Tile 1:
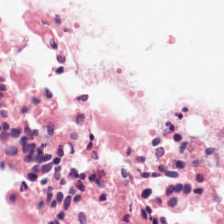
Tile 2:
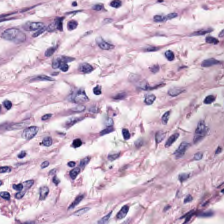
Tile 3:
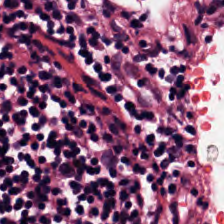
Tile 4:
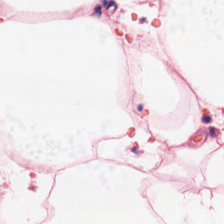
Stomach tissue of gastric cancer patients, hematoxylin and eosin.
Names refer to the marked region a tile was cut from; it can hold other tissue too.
Tile 1: debris.
Tile 2: stroma.
Tile 3: lymphocyte aggregate.
Tile 4: adipose tissue.